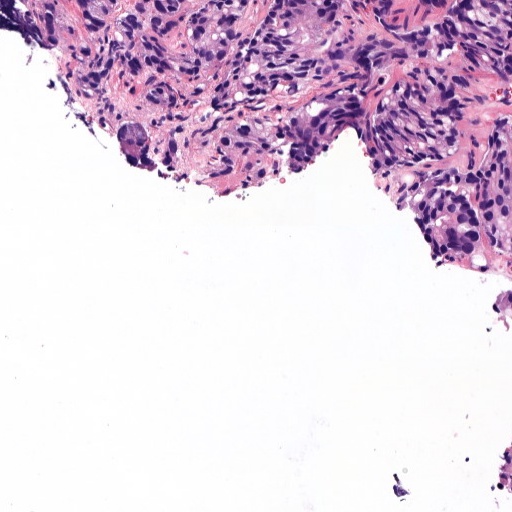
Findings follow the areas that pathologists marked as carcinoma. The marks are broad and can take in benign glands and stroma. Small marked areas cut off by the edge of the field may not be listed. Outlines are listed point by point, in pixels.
Prostate needle biopsy, H&E, 10×.
Adenocarcinoma of the prostate, Gleason pattern 4 in about 15% of the tissue.
Pattern 4:
204,111 216,120 269,94 277,73 319,60 344,23 342,0 194,3 184,16 185,40 191,51 207,64 219,64 228,56 235,58 204,103